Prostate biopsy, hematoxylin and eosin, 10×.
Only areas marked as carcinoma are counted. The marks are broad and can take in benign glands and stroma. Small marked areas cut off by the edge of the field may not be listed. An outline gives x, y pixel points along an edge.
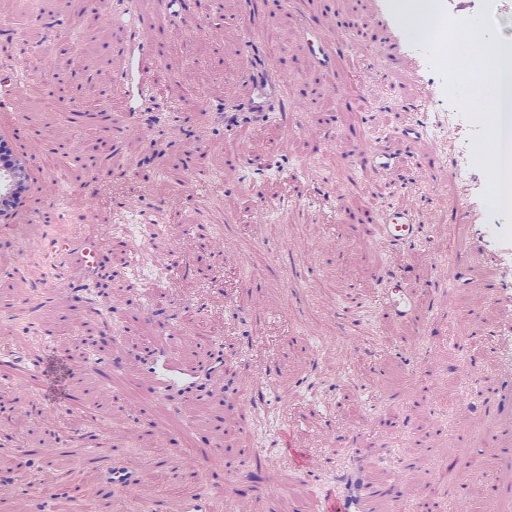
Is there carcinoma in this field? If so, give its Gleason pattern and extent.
Benign prostatic tissue; no carcinoma.